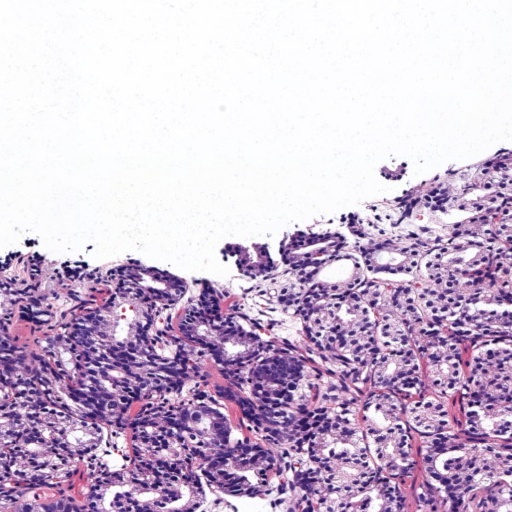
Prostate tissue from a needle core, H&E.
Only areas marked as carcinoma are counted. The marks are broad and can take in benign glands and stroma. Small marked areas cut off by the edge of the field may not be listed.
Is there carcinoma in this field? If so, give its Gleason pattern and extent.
Yes: adenocarcinoma, Gleason pattern 4.
Pattern 4 in about 80% of the tissue.
Cribriform pattern: absent.